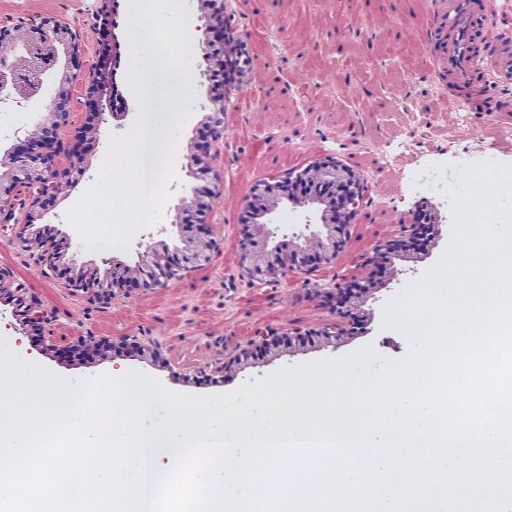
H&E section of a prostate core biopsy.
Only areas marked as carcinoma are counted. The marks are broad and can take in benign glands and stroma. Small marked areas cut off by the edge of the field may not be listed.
No carcinoma. Benign prostate.